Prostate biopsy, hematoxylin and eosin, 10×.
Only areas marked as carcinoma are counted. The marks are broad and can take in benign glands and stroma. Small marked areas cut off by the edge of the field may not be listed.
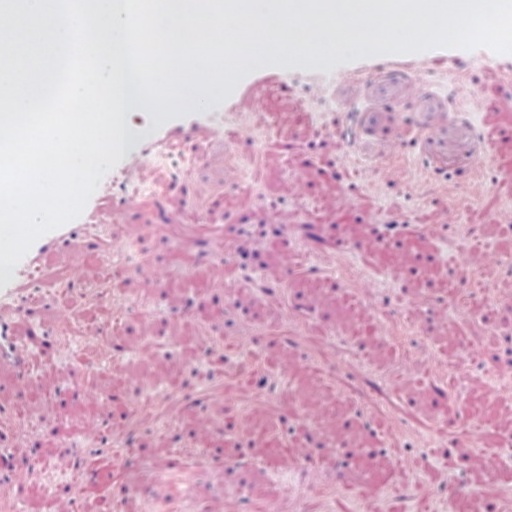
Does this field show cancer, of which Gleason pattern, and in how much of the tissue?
No carcinoma. Benign prostate.